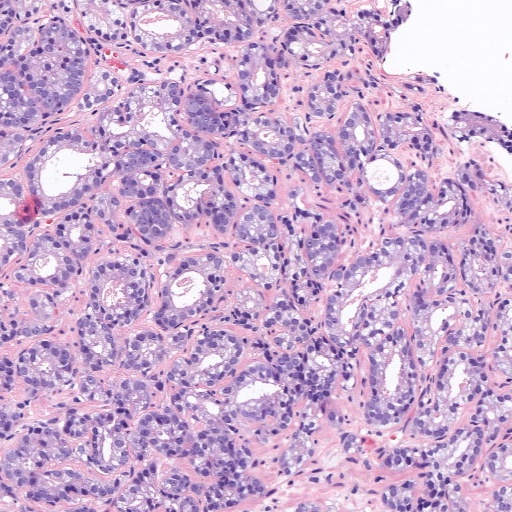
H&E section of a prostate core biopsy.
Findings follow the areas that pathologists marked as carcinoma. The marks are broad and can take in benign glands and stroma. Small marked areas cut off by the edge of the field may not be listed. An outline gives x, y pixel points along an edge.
Adenocarcinoma of the prostate, Gleason pattern 3 in nearly all of the tissue.
Pattern 3:
(0, 0) (0, 511) (511, 511) (511, 120) (388, 69) (414, 0)